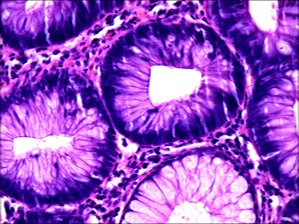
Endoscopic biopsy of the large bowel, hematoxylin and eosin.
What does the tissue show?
Low-grade dysplasia (intraepithelial neoplasia).